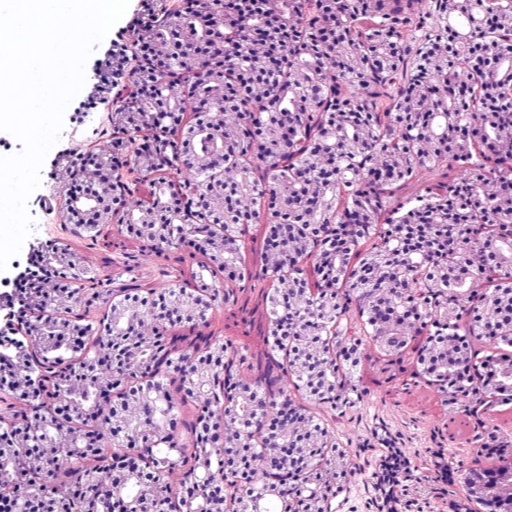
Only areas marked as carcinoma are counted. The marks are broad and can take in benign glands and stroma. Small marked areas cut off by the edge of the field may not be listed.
Prostate tissue from a needle core, H&E.
Prostatic adenocarcinoma, Gleason pattern 4 in nearly all of the tissue.